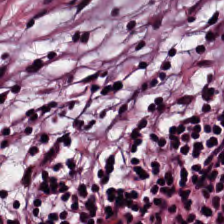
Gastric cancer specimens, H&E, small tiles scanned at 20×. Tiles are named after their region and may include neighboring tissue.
Tissue class: lymphocyte aggregate.
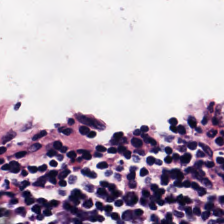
Tissue class: lymphocyte aggregate.
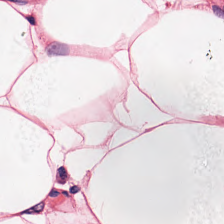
Tissue class: adipose tissue.
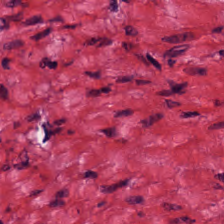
Tissue class: muscle.
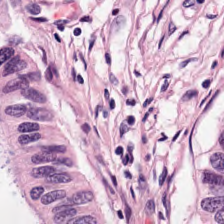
Tissue class: normal mucosa.
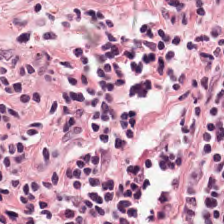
Tissue class: lymphocyte aggregate.
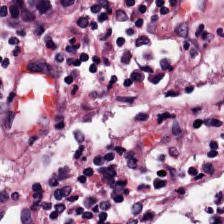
Tissue class: lymphocyte aggregate.
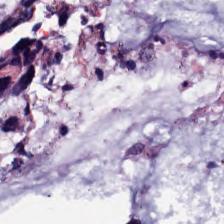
Tissue class: mucus.